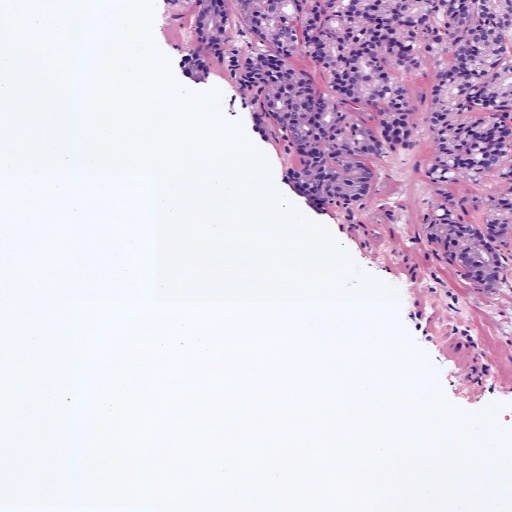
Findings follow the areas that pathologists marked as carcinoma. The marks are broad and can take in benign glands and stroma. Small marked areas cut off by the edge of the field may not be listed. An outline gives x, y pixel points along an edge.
Prostate biopsy, hematoxylin and eosin, 10×.
Prostatic adenocarcinoma, Gleason pattern 4 in nearly all of the tissue.
Pattern 4:
159,0 278,180 404,282 449,392 511,397 511,0